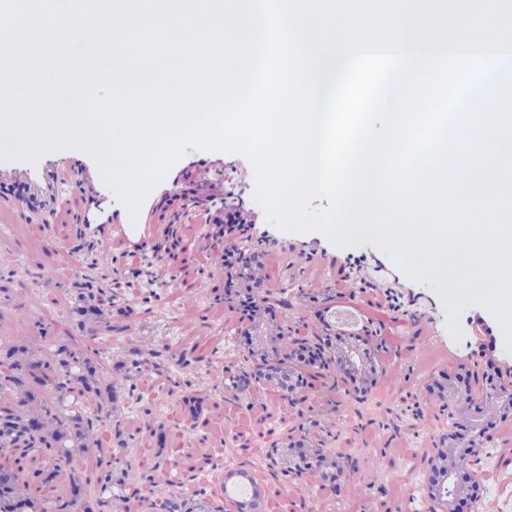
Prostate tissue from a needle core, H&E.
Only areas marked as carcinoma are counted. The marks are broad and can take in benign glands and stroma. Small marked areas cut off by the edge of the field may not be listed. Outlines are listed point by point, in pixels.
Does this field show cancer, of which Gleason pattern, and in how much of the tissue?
Yes: adenocarcinoma of the prostate, Gleason pattern 4.
Pattern 4 in about 50% of the tissue.
No cribriform glands.
Pattern 4:
1,360 0,453 16,460 12,478 40,483 47,511 269,511 260,490 272,474 284,482 312,478 333,511 353,511 344,476 361,470 360,461 346,451 327,457 343,427 321,414 320,405 348,394 360,404 382,373 401,376 411,390 426,394 433,407 450,417 446,431 434,435 413,458 415,470 426,473 430,511 477,511 481,487 471,452 511,418 511,373 489,354 480,355 484,369 479,373 466,371 456,359 420,366 405,355 408,340 400,338 389,317 369,311 370,300 350,290 291,290 280,278 278,255 263,240 261,217 250,207 233,209 210,224 196,249 197,257 221,251 212,264 219,282 216,304 240,320 235,328 239,347 250,361 245,375 222,376 221,388 234,399 256,387 283,399 313,426 274,435 258,471 231,465 201,485 158,481 171,458 171,424 179,421 190,432 200,432 214,402 208,390 196,391 191,376 171,372 171,340 158,338 148,347 112,342 137,331 139,321 114,307 89,278 73,278 64,308 74,338 59,340 60,328 45,323 31,342 14,343